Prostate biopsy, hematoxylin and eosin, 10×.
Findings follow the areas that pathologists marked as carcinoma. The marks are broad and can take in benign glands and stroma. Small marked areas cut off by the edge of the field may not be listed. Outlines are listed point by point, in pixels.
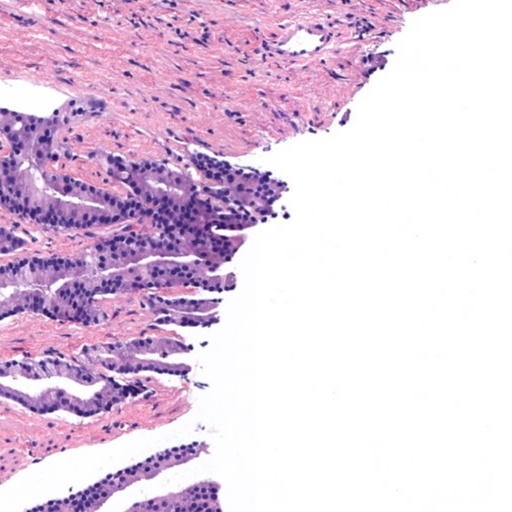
Adenocarcinoma, Gleason pattern 4 in under 5% of the tissue.
Pattern 4:
226,511 221,490 207,478 198,478 177,489 137,498 128,505 126,511